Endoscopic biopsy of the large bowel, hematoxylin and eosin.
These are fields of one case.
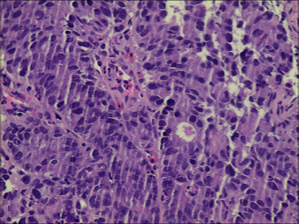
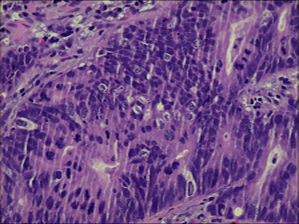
Impression: adenocarcinoma.